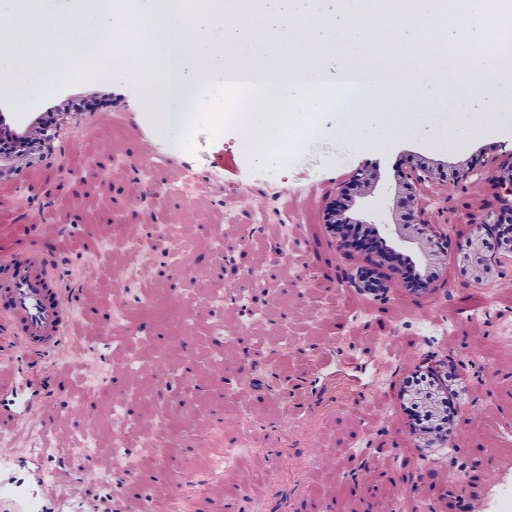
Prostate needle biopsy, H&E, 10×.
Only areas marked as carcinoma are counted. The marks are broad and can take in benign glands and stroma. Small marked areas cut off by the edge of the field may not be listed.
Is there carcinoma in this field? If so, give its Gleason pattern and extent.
No carcinoma. Benign prostate.